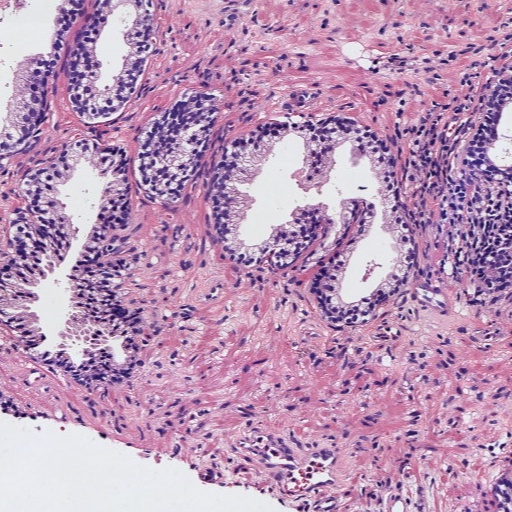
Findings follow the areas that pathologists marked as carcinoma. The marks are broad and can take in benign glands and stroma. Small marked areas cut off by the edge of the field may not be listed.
Prostate biopsy, hematoxylin and eosin, 10×.
Benign prostatic tissue; no carcinoma.